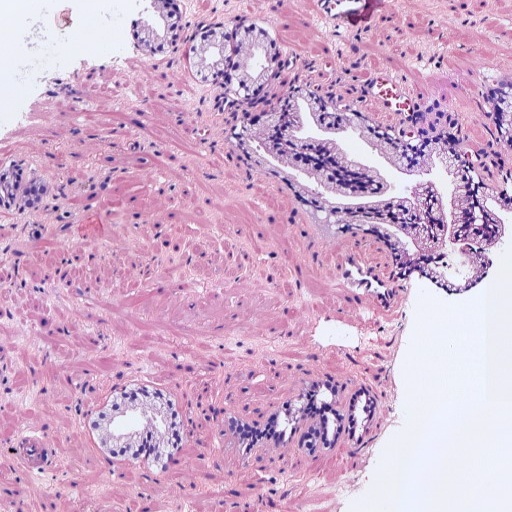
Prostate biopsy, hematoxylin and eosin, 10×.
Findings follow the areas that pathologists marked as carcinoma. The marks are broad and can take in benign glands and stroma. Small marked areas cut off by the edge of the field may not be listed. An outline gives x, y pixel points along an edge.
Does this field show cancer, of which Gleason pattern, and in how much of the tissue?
Benign prostatic tissue; no carcinoma.